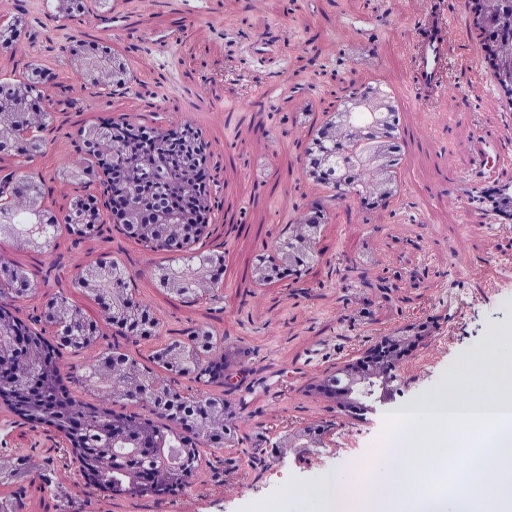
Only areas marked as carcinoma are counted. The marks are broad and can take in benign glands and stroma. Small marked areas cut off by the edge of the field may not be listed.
Prostate biopsy, hematoxylin and eosin, 10×.
Adenocarcinoma of the prostate, Gleason pattern 4 in about 50% of the tissue.
Cribriform glands are present.